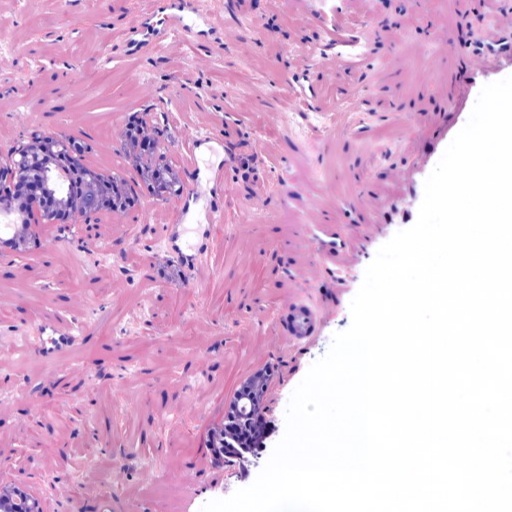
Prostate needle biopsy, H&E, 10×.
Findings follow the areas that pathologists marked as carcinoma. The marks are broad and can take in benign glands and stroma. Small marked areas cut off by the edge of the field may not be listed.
Diagnosis: prostatic adenocarcinoma
Gleason pattern 4: about 10% of the tissue